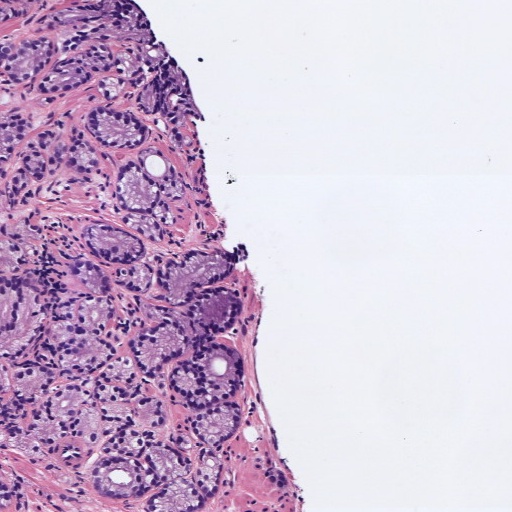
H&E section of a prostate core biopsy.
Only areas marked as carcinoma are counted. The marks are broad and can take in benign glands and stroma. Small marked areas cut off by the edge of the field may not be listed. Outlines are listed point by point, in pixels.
Diagnosis: adenocarcinoma
Gleason pattern 4: about 10% of the tissue
Cribriform pattern: absent.
Pattern 4:
(0, 274) (0, 357) (30, 360) (73, 380) (91, 377) (118, 359) (119, 346) (105, 337) (117, 309) (114, 299) (89, 296) (60, 307) (28, 274)